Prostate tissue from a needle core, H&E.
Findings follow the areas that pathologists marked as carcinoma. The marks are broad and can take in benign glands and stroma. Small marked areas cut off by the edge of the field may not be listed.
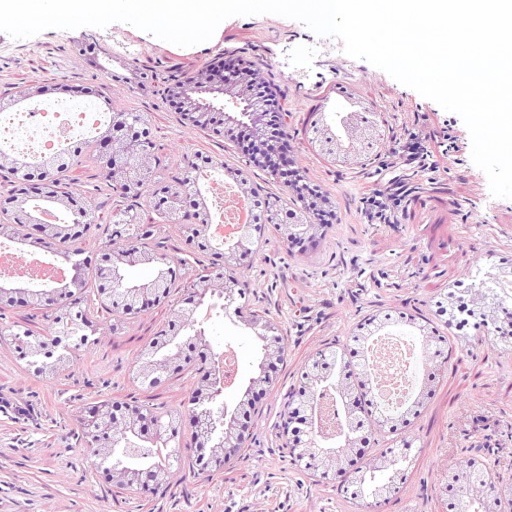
Diagnosis: prostatic adenocarcinoma
Gleason pattern 3: nearly all of the tissue